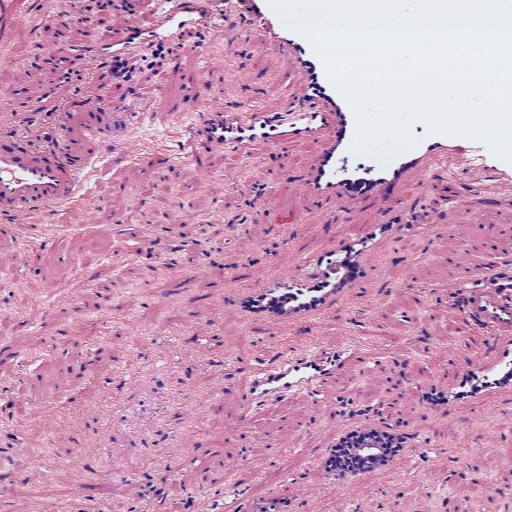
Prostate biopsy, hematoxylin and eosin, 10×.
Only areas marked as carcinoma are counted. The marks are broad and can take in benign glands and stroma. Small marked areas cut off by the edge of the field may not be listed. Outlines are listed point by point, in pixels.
No carcinoma. Benign prostate.